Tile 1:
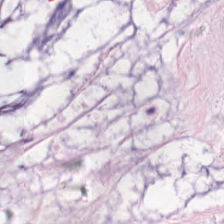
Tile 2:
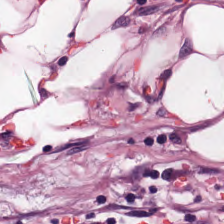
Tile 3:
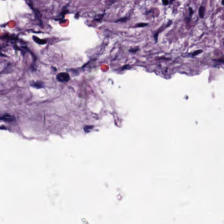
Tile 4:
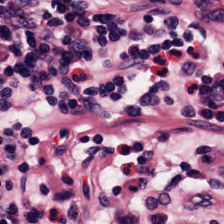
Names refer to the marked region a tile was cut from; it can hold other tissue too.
Gastric cancer specimens, H&E, small tiles scanned at 20×.
Tile 1: mucin.
Tile 2: adipose tissue.
Tile 3: mucin.
Tile 4: lymphocyte aggregate.